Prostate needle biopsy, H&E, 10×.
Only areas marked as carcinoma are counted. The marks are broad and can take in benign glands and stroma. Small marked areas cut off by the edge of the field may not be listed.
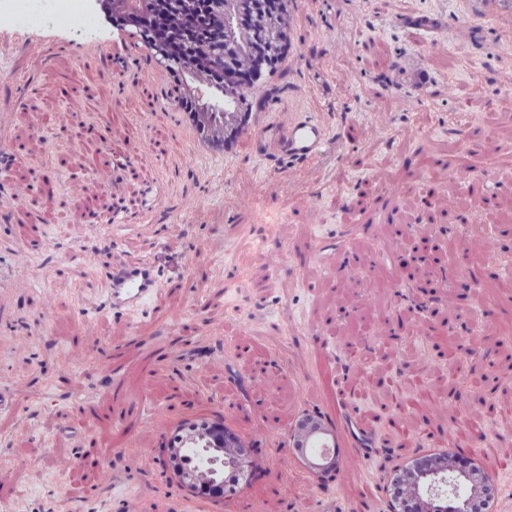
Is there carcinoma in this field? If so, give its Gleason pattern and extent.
Yes: adenocarcinoma, Gleason pattern 3.
Pattern 3 in about 5% of the tissue.